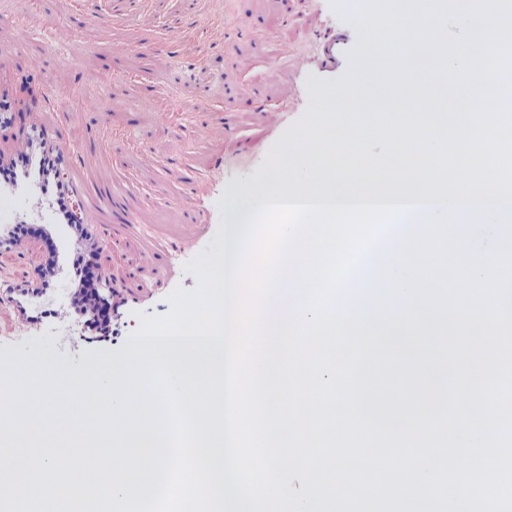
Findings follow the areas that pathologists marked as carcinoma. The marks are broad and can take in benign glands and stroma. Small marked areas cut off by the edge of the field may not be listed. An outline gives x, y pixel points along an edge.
Prostate needle biopsy, H&E, 10×.
Benign prostatic tissue; no carcinoma.